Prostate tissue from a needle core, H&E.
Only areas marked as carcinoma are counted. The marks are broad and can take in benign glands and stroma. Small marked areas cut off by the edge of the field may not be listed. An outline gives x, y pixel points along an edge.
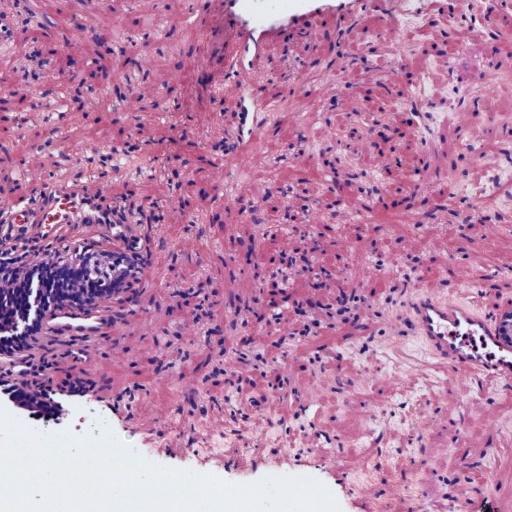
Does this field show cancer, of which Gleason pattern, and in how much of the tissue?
Benign prostatic tissue; no carcinoma.